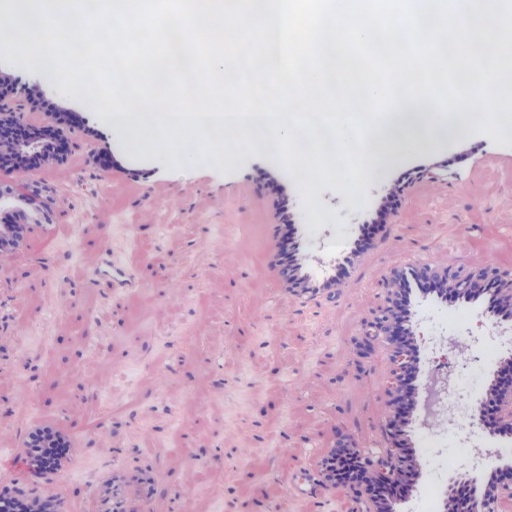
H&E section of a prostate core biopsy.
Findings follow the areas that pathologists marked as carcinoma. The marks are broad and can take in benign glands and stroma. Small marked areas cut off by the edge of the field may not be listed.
No carcinoma. Benign prostate.